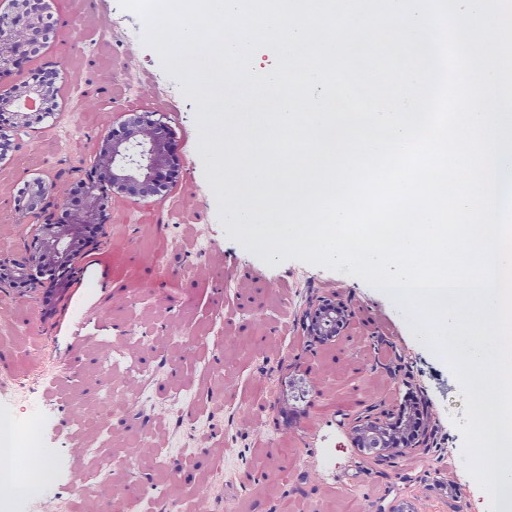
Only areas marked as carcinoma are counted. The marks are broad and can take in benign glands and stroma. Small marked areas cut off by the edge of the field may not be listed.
Prostate tissue from a needle core, H&E.
Adenocarcinoma, Gleason pattern 3 in about 90% of the tissue.